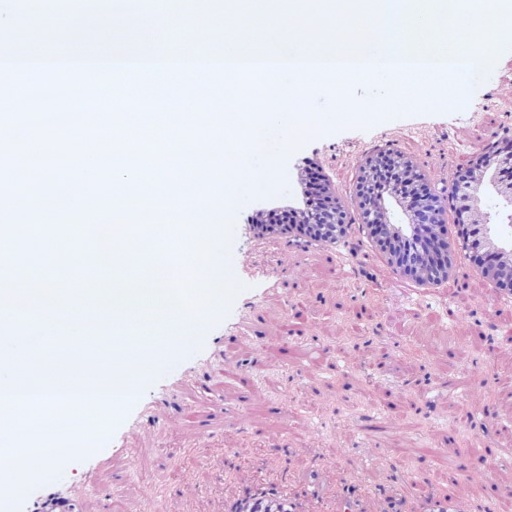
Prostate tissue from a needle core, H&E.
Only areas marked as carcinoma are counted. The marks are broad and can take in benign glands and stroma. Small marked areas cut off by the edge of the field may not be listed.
No carcinoma. Benign prostate.